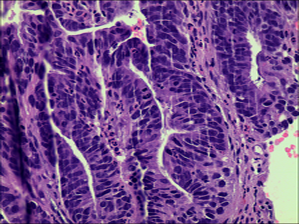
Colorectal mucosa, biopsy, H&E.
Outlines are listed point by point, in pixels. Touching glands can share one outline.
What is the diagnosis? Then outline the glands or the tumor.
Adenocarcinoma.
Tumor epithelium:
(0, 0) (0, 223) (211, 223) (229, 143) (191, 69) (183, 0)
(212, 0) (215, 66) (237, 100) (236, 111) (271, 134) (298, 115) (298, 0)